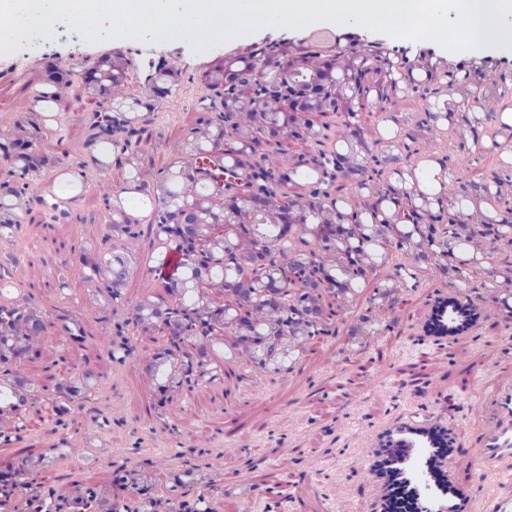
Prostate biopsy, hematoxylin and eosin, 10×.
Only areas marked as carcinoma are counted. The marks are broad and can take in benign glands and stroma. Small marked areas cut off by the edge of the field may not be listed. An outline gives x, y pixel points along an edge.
Diagnosis: prostatic adenocarcinoma
Gleason pattern 4: about 75% of the tissue
Pattern 4:
(511, 61) (302, 41) (149, 84) (126, 54) (35, 69) (0, 105) (0, 511) (310, 511) (265, 475) (219, 509) (229, 458) (170, 414) (326, 340) (371, 356) (448, 290) (511, 323)